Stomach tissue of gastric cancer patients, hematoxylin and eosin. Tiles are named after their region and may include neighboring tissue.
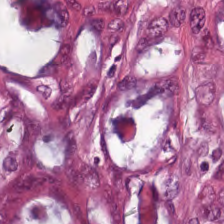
Tumor epithelium.
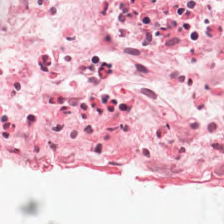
Debris.